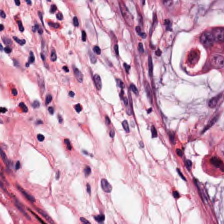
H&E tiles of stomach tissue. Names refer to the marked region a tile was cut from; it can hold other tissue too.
Tissue class: stroma.
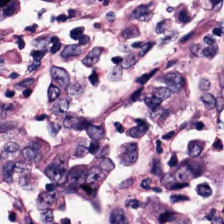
Tissue class: tumor epithelium.
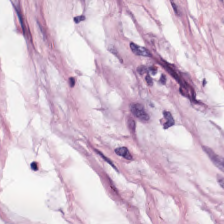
Tissue class: stroma.
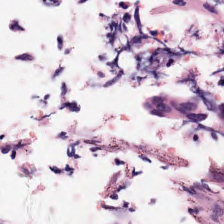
Tissue class: mucus.